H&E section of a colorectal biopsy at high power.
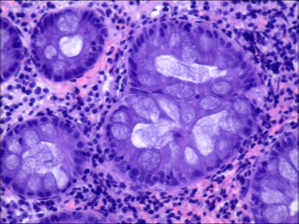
Findings: benign colorectal glands without dysplasia.